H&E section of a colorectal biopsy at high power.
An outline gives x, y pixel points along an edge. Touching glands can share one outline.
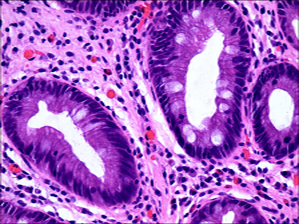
Crypts:
(17, 81) (3, 99) (0, 120) (33, 168) (99, 206) (135, 200) (141, 182) (129, 138) (101, 106) (56, 79)
(164, 0) (148, 36) (148, 79) (186, 152) (199, 160) (220, 158) (235, 147) (243, 126) (238, 106) (249, 65) (244, 22) (224, 0)
(191, 218) (191, 223) (266, 223) (252, 205) (227, 195) (204, 205)
(288, 63) (262, 71) (251, 102) (255, 141) (276, 158) (298, 147) (298, 69)
(277, 0) (278, 15) (283, 32) (293, 46) (298, 49) (298, 0)
Findings: benign colorectal glands without dysplasia.